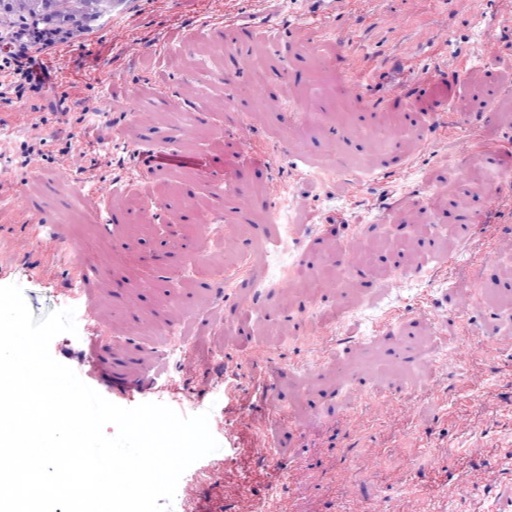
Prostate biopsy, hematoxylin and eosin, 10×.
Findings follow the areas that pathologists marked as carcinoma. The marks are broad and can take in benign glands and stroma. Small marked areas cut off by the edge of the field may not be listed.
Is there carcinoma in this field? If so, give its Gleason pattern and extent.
Yes: adenocarcinoma of the prostate, Gleason pattern 4.
Pattern 4 in under 5% of the tissue.